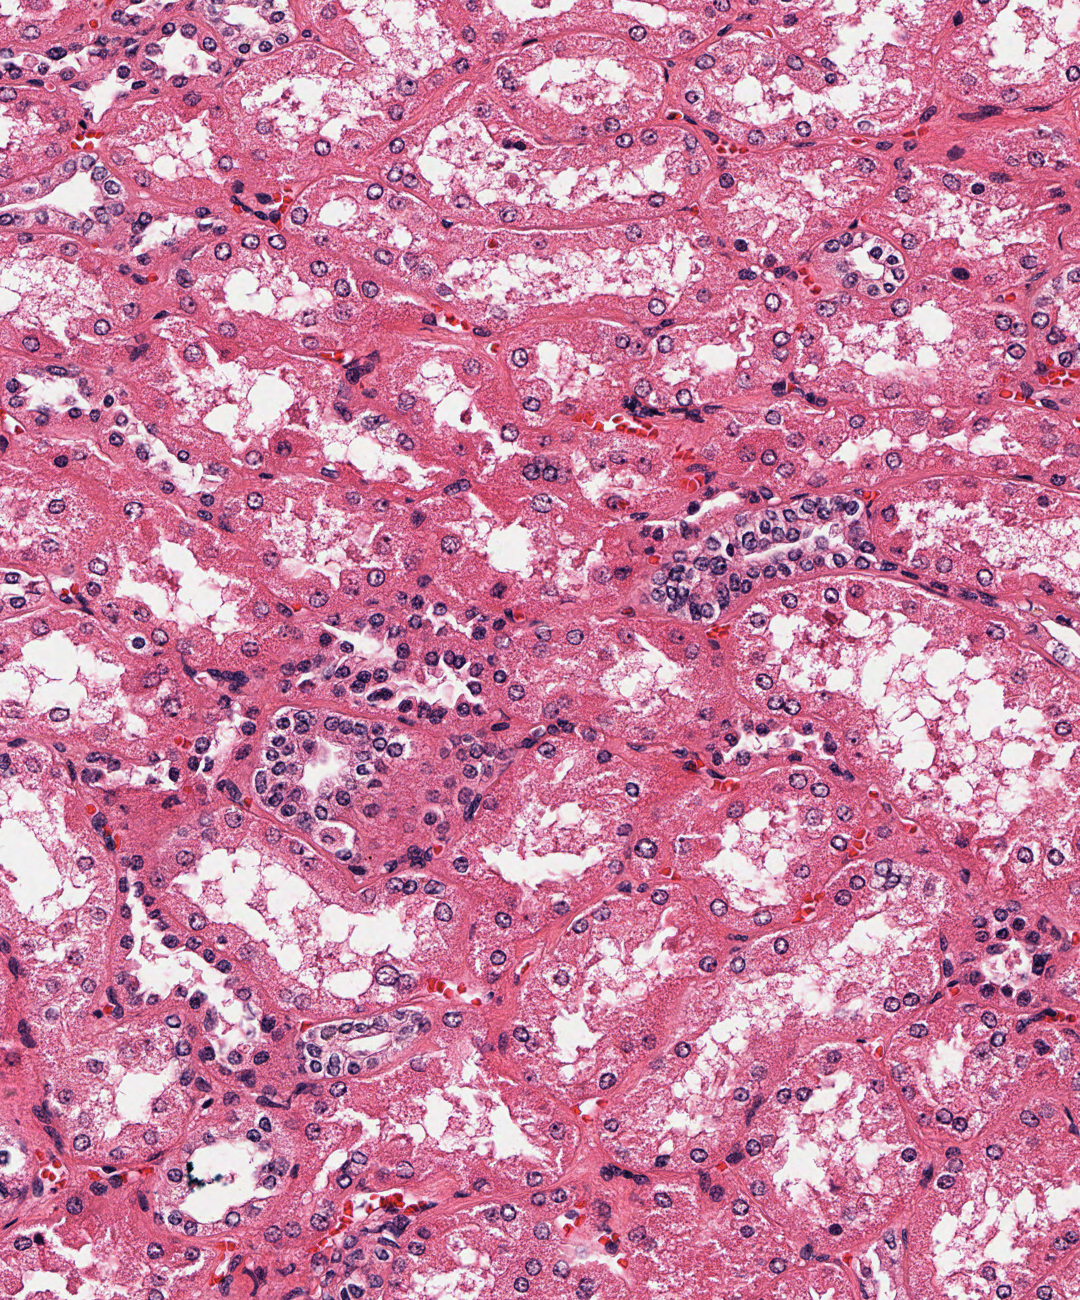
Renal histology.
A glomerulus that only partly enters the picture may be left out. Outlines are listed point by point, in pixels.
No glomeruli in this field.